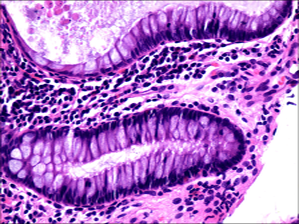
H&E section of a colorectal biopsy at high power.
The tissue shows benign colorectal glands without dysplasia.